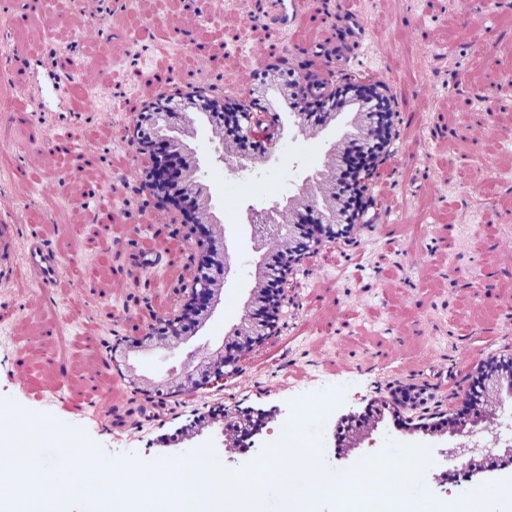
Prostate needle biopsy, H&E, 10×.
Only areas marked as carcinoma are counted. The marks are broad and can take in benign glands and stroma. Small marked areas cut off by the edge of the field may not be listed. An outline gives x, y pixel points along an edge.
No carcinoma. Benign prostate.